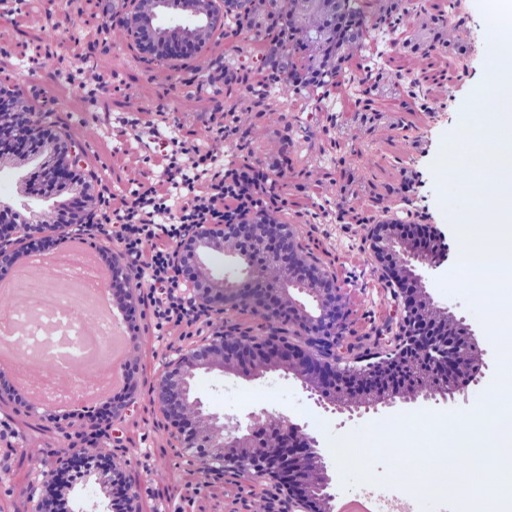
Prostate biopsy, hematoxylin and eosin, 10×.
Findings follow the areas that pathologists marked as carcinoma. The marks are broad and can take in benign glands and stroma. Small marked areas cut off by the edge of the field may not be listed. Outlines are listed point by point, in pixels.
Adenocarcinoma of the prostate, Gleason pattern 4 in under 5% of the tissue.
Pattern 4:
283,42 293,57 323,61 348,49 383,0 269,0